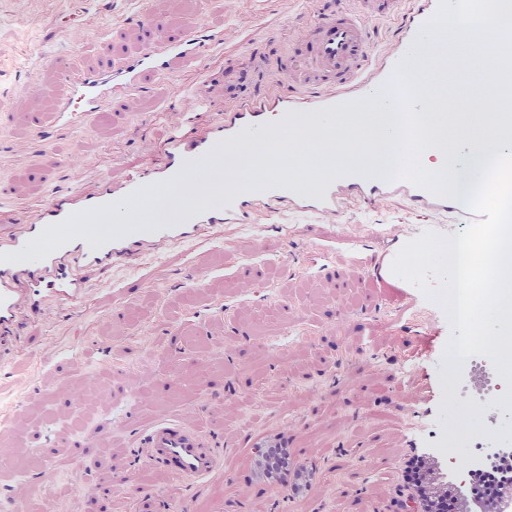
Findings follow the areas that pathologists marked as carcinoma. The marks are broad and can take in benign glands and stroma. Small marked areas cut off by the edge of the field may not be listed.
H&E section of a prostate core biopsy.
Adenocarcinoma, Gleason pattern 3 in under 5% of the tissue.